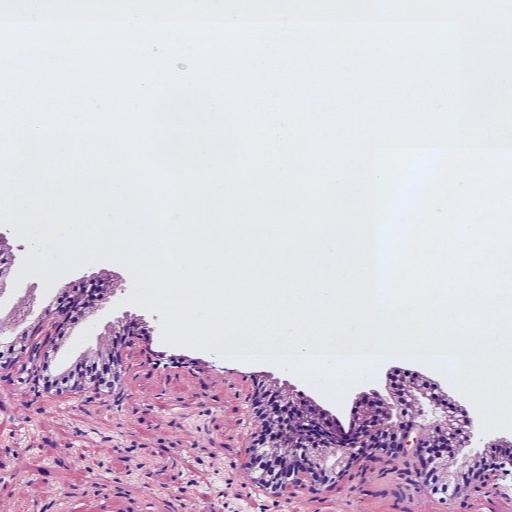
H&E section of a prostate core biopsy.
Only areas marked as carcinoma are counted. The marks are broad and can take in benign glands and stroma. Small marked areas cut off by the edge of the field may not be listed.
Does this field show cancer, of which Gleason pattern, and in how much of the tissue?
No carcinoma. Benign prostate.